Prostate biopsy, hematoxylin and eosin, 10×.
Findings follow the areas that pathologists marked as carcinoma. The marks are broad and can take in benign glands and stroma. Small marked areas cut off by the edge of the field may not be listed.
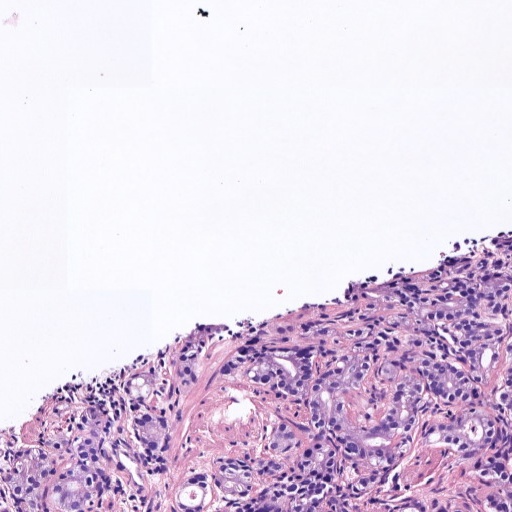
Adenocarcinoma, Gleason pattern 4 in about 75% of the tissue.